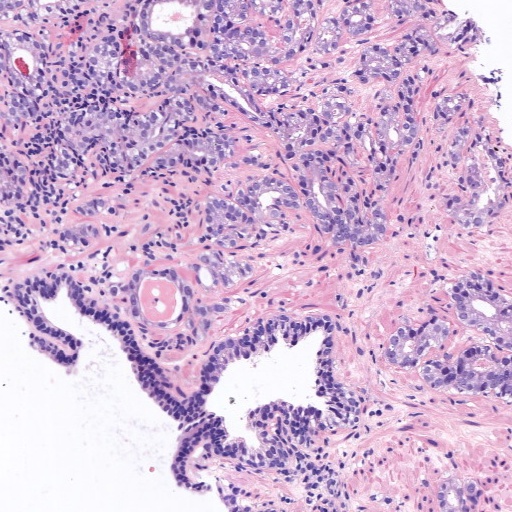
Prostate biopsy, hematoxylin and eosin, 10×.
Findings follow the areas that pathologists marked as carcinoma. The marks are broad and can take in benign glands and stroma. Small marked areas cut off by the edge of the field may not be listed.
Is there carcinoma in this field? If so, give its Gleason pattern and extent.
Yes: prostatic adenocarcinoma, Gleason pattern 3.
Pattern 3 in about 5% of the tissue.